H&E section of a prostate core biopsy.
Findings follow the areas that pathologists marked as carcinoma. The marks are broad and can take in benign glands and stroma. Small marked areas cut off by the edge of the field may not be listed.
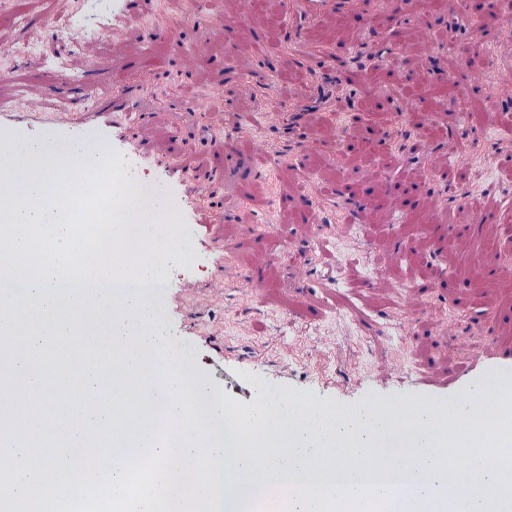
Benign prostatic tissue; no carcinoma.